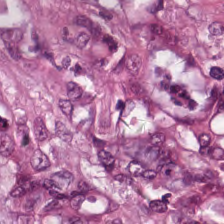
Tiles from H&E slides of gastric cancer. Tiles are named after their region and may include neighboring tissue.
Tissue class: tumor epithelium.
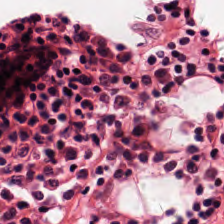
Tissue class: lymphocyte aggregate.
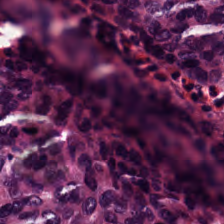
Tissue class: tumor epithelium.
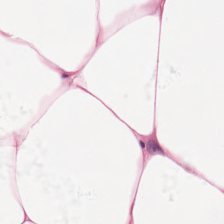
Tissue class: adipose tissue.
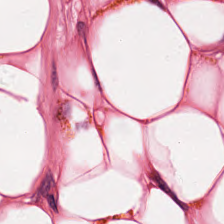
Tissue class: adipose tissue.
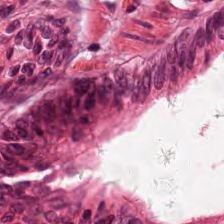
Tissue class: tumor epithelium.